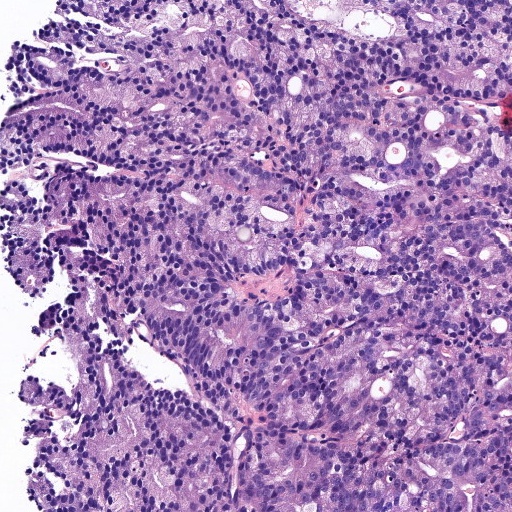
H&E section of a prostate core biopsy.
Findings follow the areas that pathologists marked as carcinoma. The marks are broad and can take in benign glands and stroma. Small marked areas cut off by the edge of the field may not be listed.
Adenocarcinoma of the prostate, Gleason pattern 4 in about 85% of the tissue.
There is a cribriform component.